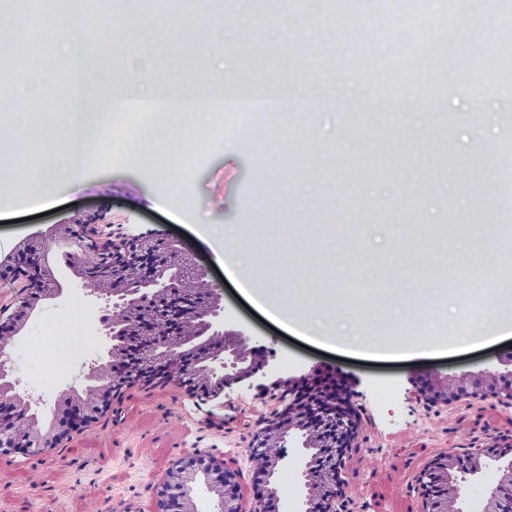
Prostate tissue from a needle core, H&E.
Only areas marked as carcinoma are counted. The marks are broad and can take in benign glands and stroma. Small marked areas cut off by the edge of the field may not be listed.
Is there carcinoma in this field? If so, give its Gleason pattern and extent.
No carcinoma. Benign prostate.